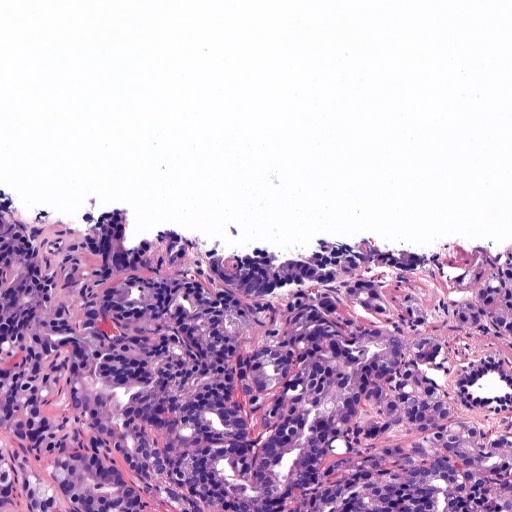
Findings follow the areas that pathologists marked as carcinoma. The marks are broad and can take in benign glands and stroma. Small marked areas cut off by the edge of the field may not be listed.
Prostate tissue from a needle core, H&E.
Prostatic adenocarcinoma, Gleason pattern 4 in about 30% of the tissue.
Cribriform pattern: absent.